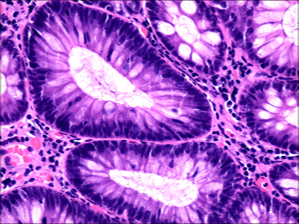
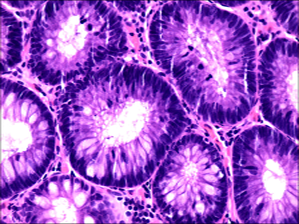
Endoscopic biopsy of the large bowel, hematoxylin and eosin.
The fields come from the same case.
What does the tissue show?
Low-grade dysplasia (intraepithelial neoplasia).